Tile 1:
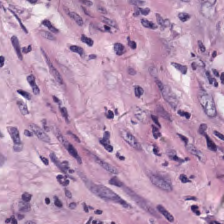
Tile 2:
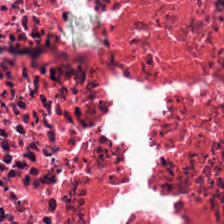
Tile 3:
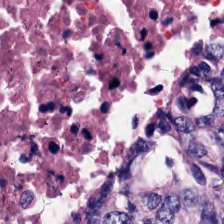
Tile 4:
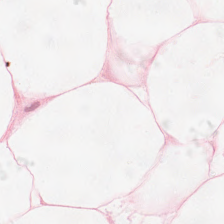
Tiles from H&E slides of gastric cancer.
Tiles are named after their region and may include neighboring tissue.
Tile 1: stroma.
Tile 2: debris.
Tile 3: debris.
Tile 4: adipose tissue.